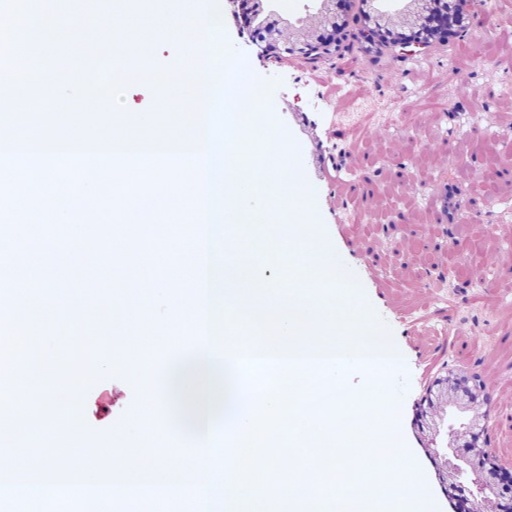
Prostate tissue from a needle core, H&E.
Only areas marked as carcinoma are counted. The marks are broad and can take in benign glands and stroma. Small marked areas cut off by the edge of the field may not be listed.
No carcinoma. Benign prostate.